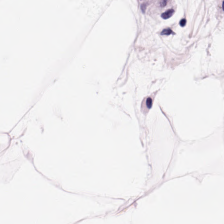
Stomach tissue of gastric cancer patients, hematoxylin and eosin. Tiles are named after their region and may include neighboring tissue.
Region of adipose tissue.
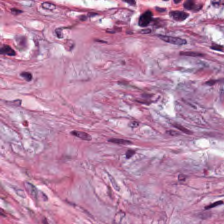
Region of stroma.
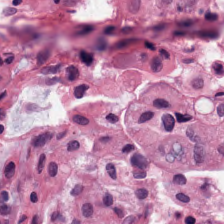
Region of tumor epithelium.
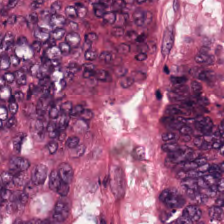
Region of tumor epithelium.